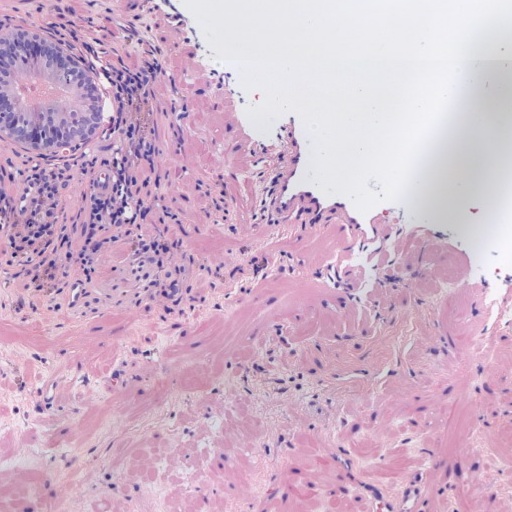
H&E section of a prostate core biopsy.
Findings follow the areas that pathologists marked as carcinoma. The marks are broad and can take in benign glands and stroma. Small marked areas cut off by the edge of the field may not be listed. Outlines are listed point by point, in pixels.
No carcinoma. Benign prostate.